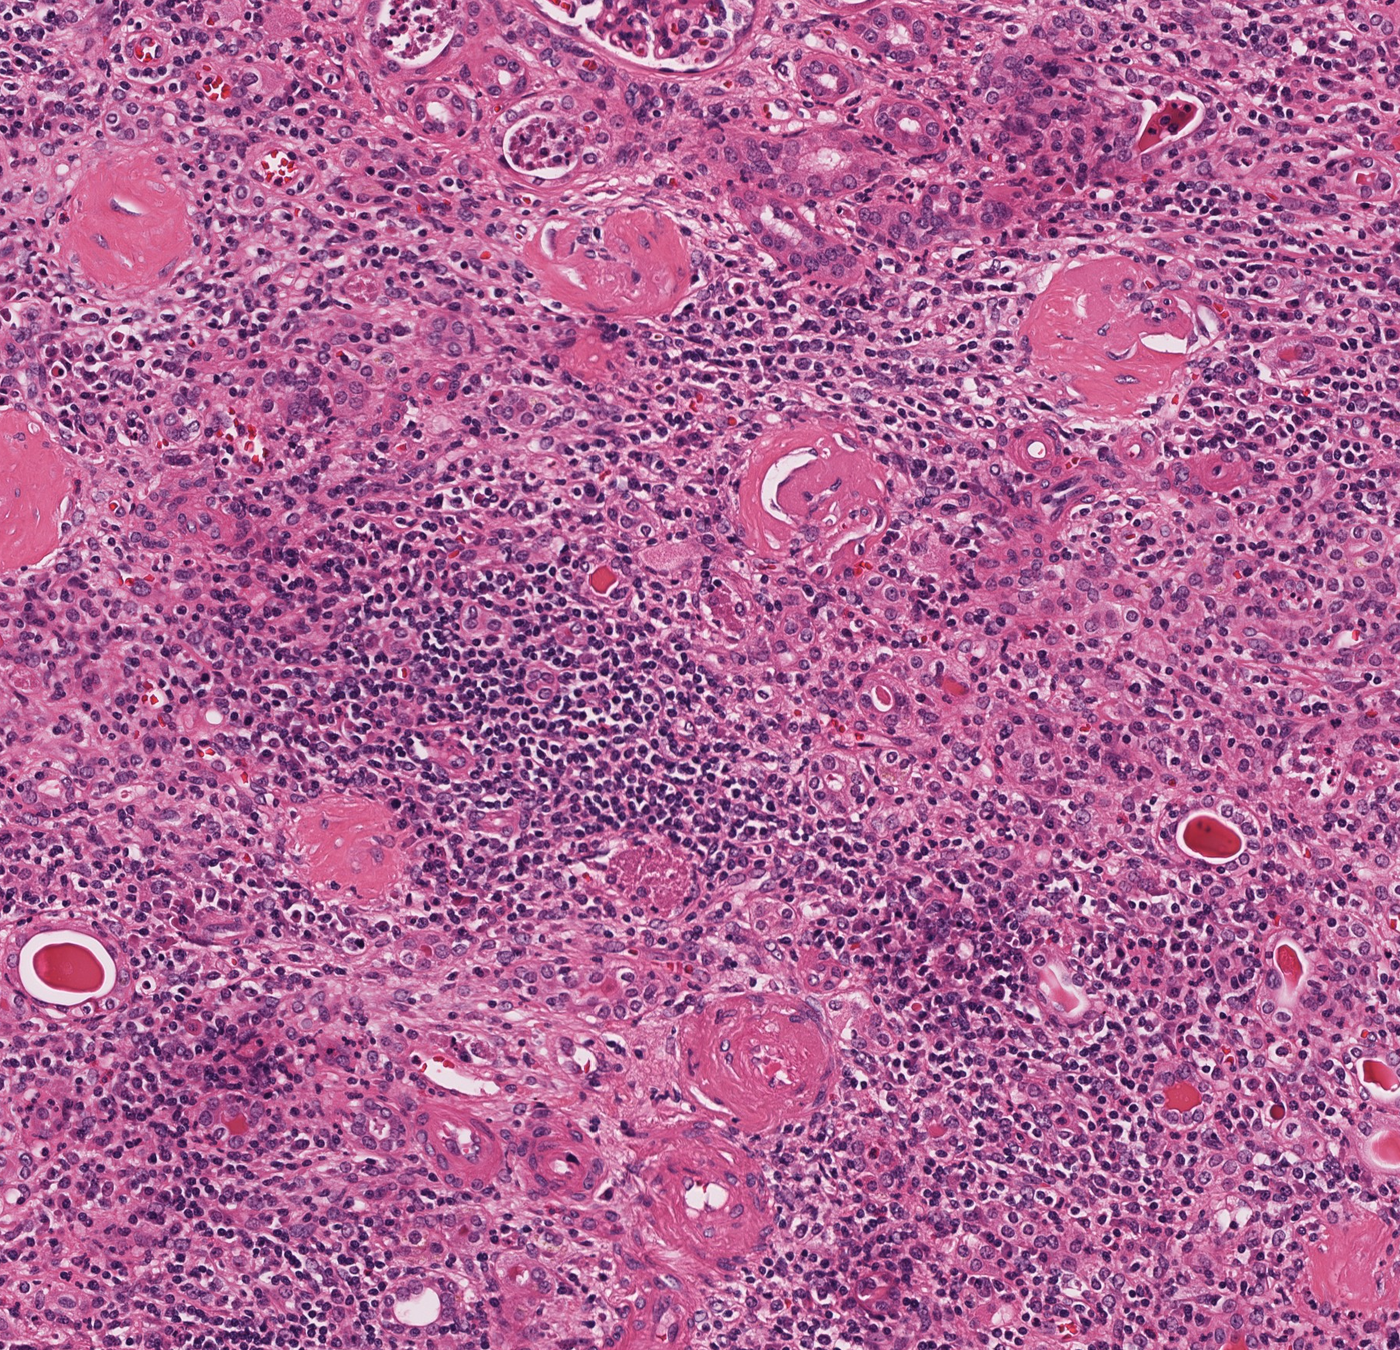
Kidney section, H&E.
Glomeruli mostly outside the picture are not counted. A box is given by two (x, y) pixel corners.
10 glomeruli: 1 normal and 9 sclerosed, so 90% are sclerosed.
Sclerosed:
- (0, 419)-(81, 580) (cut by the edge)
- (55, 154)-(207, 306)
- (290, 796)-(414, 906)
- (528, 199)-(701, 330)
- (627, 1137)-(787, 1283)
- (673, 982)-(845, 1135)
- (728, 412)-(911, 564)
- (1015, 235)-(1222, 422)
- (1306, 1220)-(1399, 1317) (cut by the edge)
Normal:
- (518, 0)-(766, 81) (cut by the edge)